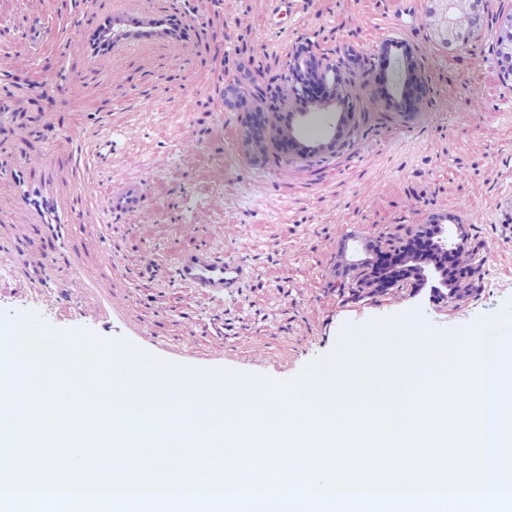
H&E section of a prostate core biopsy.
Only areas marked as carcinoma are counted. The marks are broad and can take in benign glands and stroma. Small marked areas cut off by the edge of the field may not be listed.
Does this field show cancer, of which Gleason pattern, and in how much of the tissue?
Benign prostatic tissue; no carcinoma.